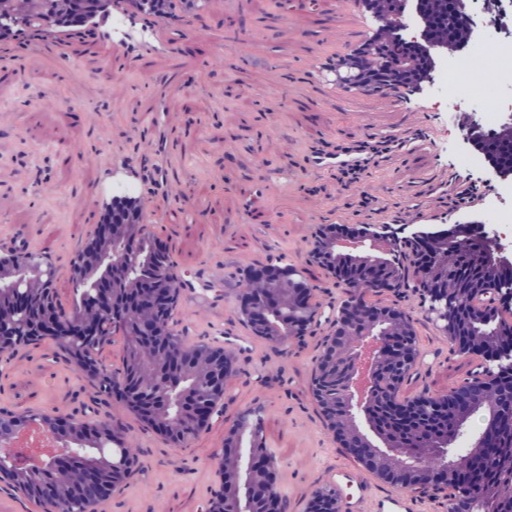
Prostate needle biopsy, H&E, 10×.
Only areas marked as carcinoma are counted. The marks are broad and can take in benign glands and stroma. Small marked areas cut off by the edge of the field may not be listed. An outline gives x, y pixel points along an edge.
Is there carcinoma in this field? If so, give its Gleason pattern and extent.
Yes: adenocarcinoma of the prostate, Gleason pattern 4.
Pattern 4 in about 45% of the tissue.
Pattern 4:
0,407 0,491 21,507 73,511 111,498 136,476 132,442 116,426 55,410
0,260 0,363 15,348 50,346 83,379 128,406 163,443 192,448 204,439 234,360 221,345 176,330 173,316 187,280 158,227 134,201 110,197 94,232 67,259 69,315 52,287 50,261 27,253
0,38 80,27 111,3 145,5 154,10 196,10 213,0 0,0
283,263 241,270 238,275 238,310 258,351 253,367 251,400 240,410 226,439 219,481 202,511 284,511 281,493 268,464 267,429 258,398 259,378 271,357 298,355 316,338 326,316 328,298 324,288 305,283
317,225 316,259 341,299 305,382 312,424 386,483 443,492 449,511 511,511 511,361 458,397 407,398 422,343 411,302 455,337 471,364 511,353 505,242 476,219 411,229
340,0 363,19 361,35 322,58 312,68 310,82 347,96 366,94 393,100 417,94 424,68 417,52 403,46 405,26 400,0